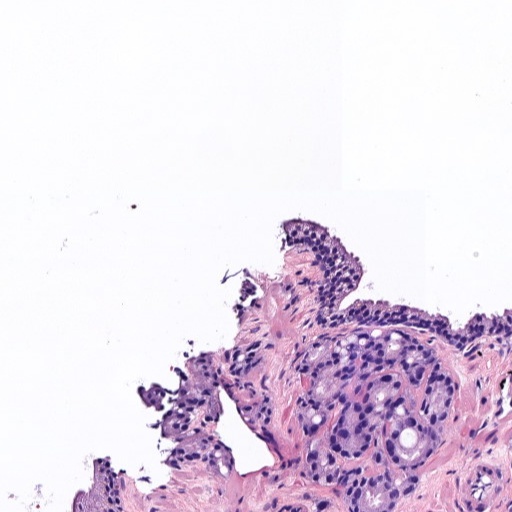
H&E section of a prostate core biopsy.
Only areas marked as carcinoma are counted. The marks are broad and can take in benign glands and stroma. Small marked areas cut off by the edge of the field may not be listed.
Adenocarcinoma of the prostate, Gleason pattern 3 in about 5% of the tissue.